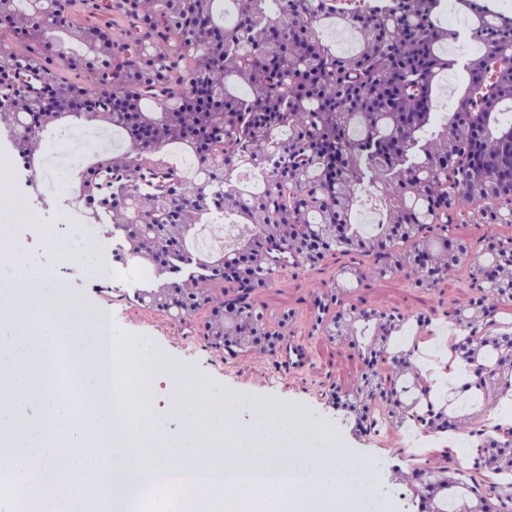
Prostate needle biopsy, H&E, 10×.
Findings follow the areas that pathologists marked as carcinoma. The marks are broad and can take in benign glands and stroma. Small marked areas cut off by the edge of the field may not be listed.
Adenocarcinoma, Gleason pattern 4 in nearly all of the tissue.
No cribriform glands.